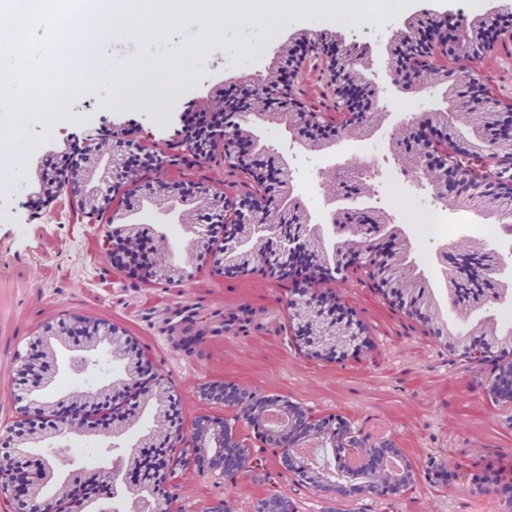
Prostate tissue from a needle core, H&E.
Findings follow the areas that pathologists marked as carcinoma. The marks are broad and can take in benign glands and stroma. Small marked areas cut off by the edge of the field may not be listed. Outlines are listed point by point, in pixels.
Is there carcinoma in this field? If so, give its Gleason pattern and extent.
Yes: prostatic adenocarcinoma, Gleason pattern 3.
Pattern 3 in about 10% of the tissue.
Pattern 3:
199,388 193,398 199,404 232,408 226,416 200,412 194,419 191,442 199,481 213,470 225,485 241,473 252,474 268,496 249,511 374,511 367,509 373,501 367,495 384,495 378,488 396,451 402,456 391,442 372,444 360,438 349,414 312,418 303,397 232,380